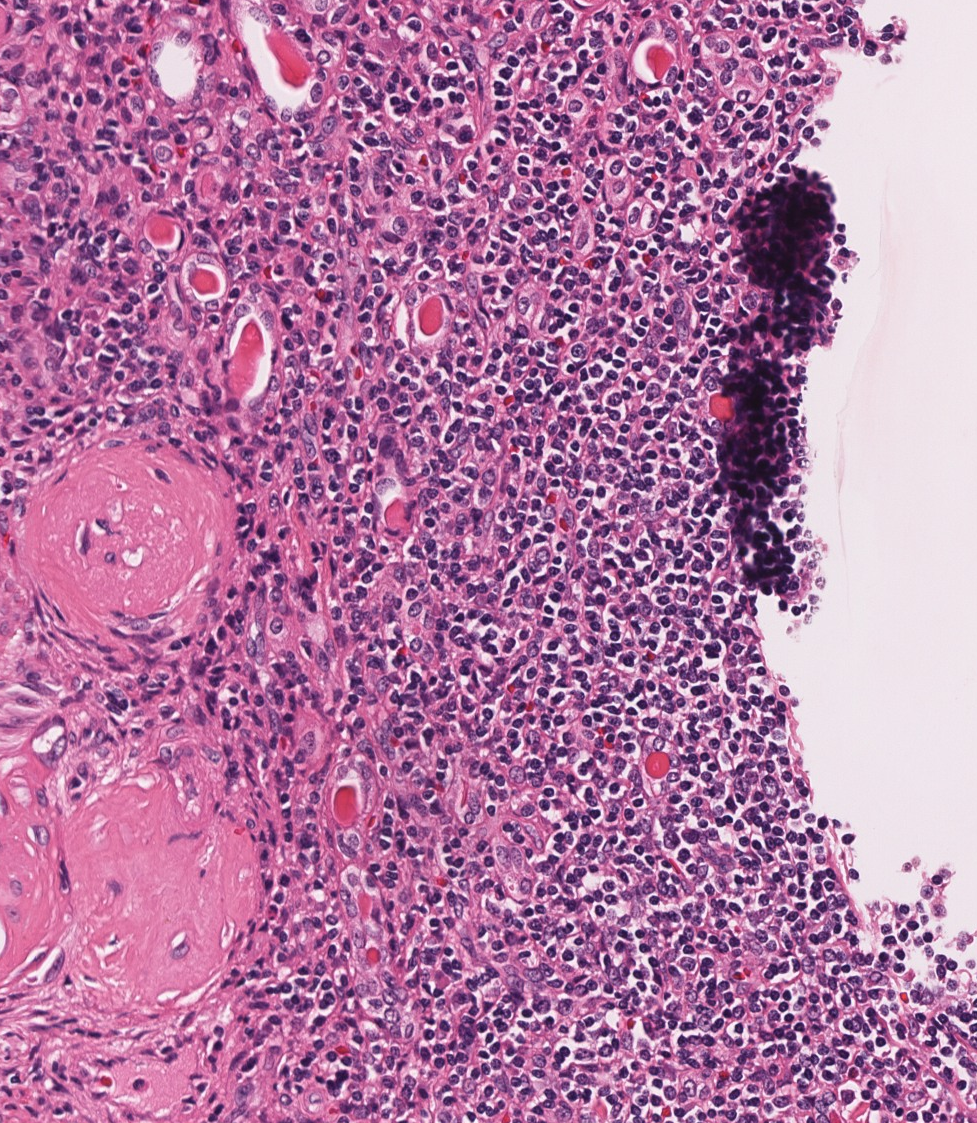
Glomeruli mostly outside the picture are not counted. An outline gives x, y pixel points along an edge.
Kidney section, hematoxylin and eosin.
Sclerotic glomerulus: 218,452 75,452 13,521 39,612 125,646 215,614 264,533
Sclerotic glomerulus: 172,756 85,794 62,884 64,978 152,1013 242,978 267,889 251,808
2 glomeruli, all sclerotic.